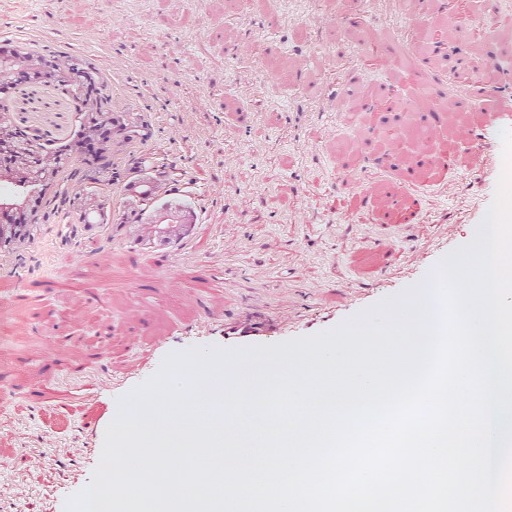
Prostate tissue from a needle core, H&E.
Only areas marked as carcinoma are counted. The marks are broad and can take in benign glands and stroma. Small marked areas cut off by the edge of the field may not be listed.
Prostatic adenocarcinoma, Gleason pattern 4 in about 15% of the tissue.